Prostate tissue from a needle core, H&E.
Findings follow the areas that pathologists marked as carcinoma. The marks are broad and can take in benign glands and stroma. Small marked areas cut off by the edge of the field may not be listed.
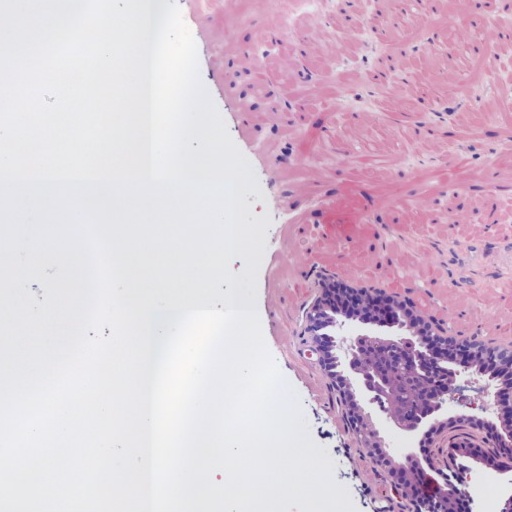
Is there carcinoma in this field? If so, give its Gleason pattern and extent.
Benign prostatic tissue; no carcinoma.